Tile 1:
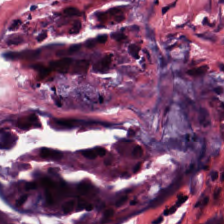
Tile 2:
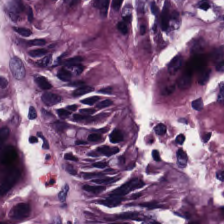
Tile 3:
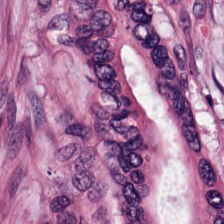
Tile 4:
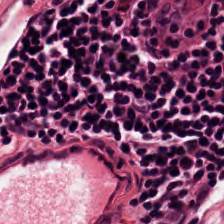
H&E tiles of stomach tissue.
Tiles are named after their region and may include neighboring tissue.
Tile 1: tumor epithelium.
Tile 2: tumor epithelium.
Tile 3: tumor epithelium.
Tile 4: lymphocyte aggregate.